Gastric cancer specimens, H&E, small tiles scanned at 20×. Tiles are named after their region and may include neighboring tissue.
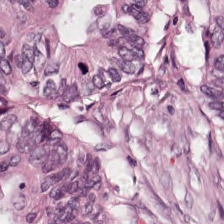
Tissue class: tumor epithelium.